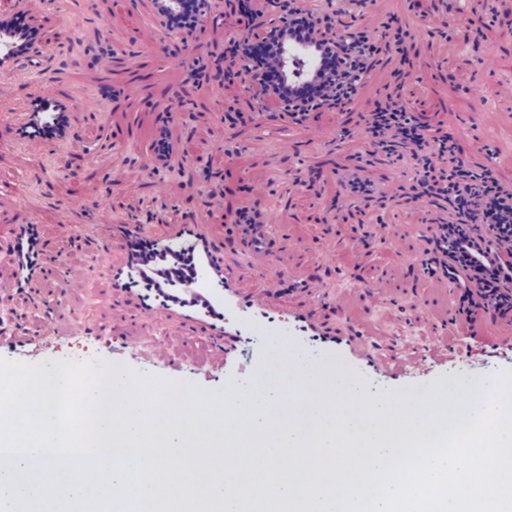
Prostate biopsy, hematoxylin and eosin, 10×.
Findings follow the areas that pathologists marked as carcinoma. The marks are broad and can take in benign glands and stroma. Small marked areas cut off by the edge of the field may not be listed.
Benign prostatic tissue; no carcinoma.